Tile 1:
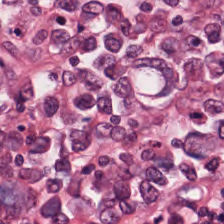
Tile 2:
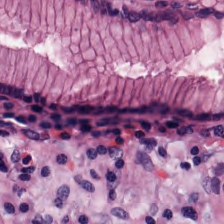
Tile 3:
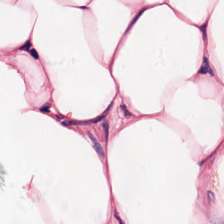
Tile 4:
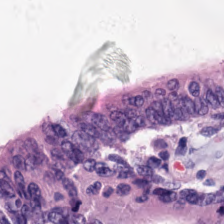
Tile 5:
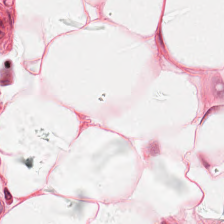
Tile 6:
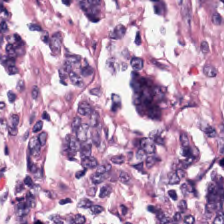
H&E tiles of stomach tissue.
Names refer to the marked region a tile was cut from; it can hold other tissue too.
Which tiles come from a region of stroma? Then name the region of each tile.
None of them.
Tile 1: tumor epithelium.
Tile 2: normal mucosa.
Tile 3: adipose tissue.
Tile 4: tumor epithelium.
Tile 5: adipose tissue.
Tile 6: tumor epithelium.